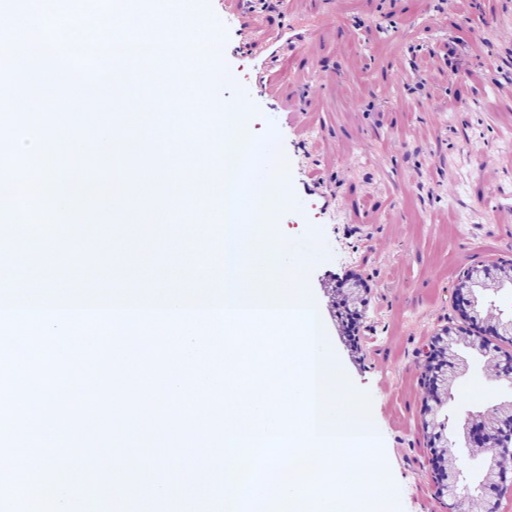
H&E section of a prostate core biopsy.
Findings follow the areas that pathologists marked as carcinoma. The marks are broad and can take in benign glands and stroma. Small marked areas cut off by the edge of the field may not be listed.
Benign prostatic tissue; no carcinoma.